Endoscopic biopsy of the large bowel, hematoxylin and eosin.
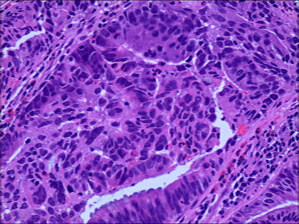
Diagnosis: adenocarcinoma.